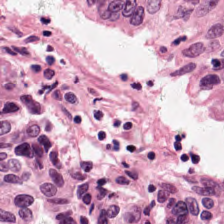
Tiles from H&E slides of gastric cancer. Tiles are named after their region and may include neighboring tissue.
Region of tumor epithelium.
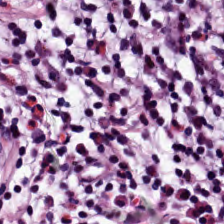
Region of lymphocyte aggregate.
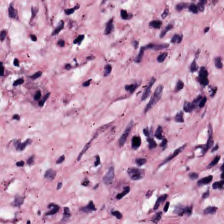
Region of stroma.
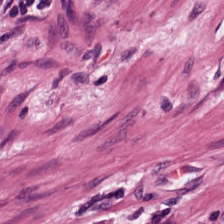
Region of stroma.
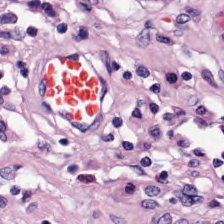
Region of stroma.
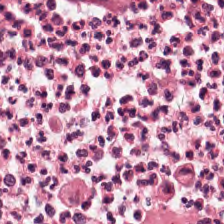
Region of debris.
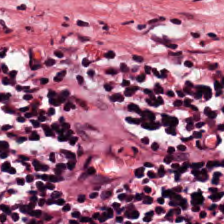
Region of lymphocyte aggregate.
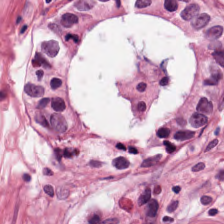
Region of tumor epithelium.